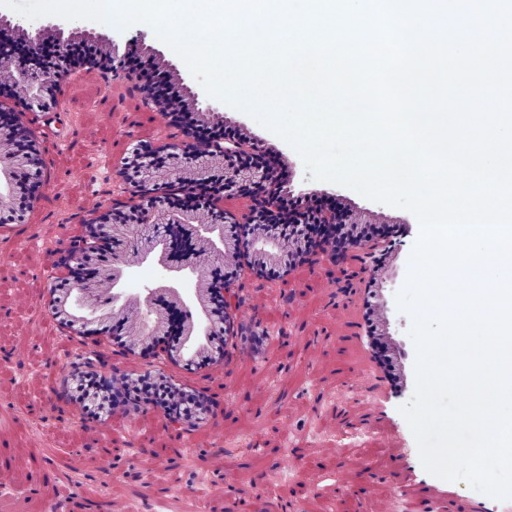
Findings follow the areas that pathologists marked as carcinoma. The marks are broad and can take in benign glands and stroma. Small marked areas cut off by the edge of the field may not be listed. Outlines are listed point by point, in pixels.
Prostate needle biopsy, H&E, 10×.
Benign prostatic tissue; no carcinoma.